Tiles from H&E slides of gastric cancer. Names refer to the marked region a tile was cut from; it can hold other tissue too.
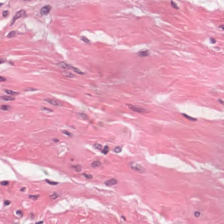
Region of muscle.